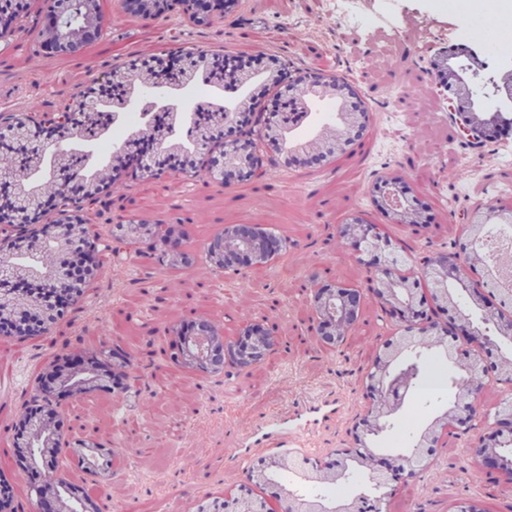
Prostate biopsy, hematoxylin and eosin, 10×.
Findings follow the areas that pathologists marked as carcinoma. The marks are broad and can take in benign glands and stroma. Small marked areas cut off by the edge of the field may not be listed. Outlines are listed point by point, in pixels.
Adenocarcinoma, Gleason pattern 3 in about 35% of the tissue.
Pattern 3:
511,200 491,198 468,205 454,223 445,224 407,180 393,171 368,171 363,176 365,219 344,215 333,226 339,243 356,258 359,283 347,291 316,288 304,311 270,332 264,328 257,275 279,263 288,247 269,229 234,225 202,250 200,266 239,284 251,318 237,339 223,344 205,315 183,312 171,322 167,358 145,370 113,344 92,354 63,352 45,358 29,376 26,399 10,424 14,464 9,469 0,463 0,511 15,509 19,481 26,482 34,511 105,511 87,485 64,469 66,451 88,476 108,484 120,477 112,456 66,431 64,412 73,398 119,397 137,379 167,373 203,386 234,373 248,374 314,321 320,346 342,354 359,339 370,312 396,319 397,326 368,354 359,384 363,415 348,428 346,440 317,455 287,447 258,449 244,462 250,482 236,478 226,493 205,490 186,511 394,511 409,488 436,469 450,433 466,435 485,391 511,390
26,44 38,59 67,58 81,54 97,45 105,36 109,16 107,12 111,8 122,9 126,15 144,22 175,14 191,30 202,33 213,26 218,17 235,13 246,0 54,0 40,16 39,24 28,35
511,392 503,395 493,406 489,423 475,452 477,463 496,473 508,486 506,499 496,511 511,511